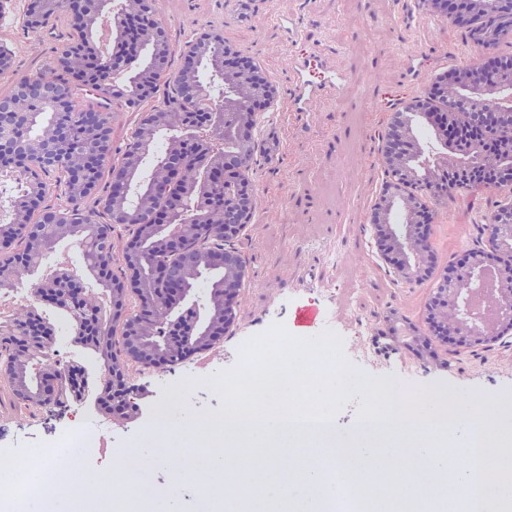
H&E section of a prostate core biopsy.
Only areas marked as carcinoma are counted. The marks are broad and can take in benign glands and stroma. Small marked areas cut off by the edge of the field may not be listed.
Prostatic adenocarcinoma, Gleason pattern 3 in about 85% of the tissue.